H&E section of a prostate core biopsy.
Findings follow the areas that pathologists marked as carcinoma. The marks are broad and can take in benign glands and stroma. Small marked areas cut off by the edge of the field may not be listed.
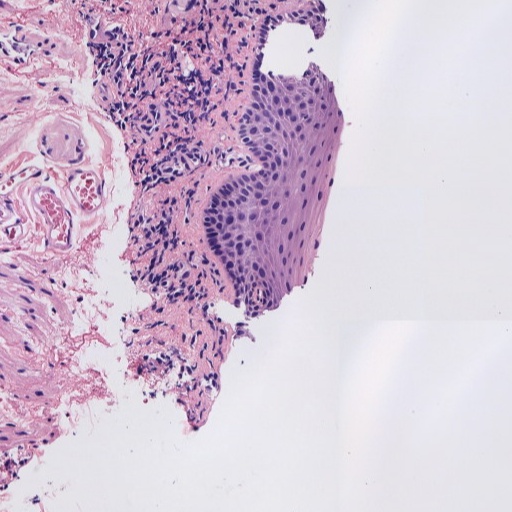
Benign prostatic tissue; no carcinoma.